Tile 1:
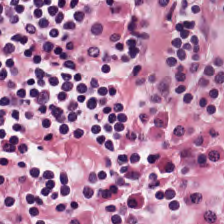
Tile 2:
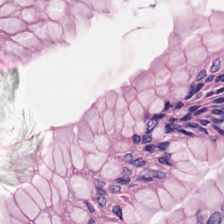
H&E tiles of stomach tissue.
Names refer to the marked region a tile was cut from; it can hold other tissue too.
Tile 1: lymphocyte aggregate.
Tile 2: normal gastric mucosa.